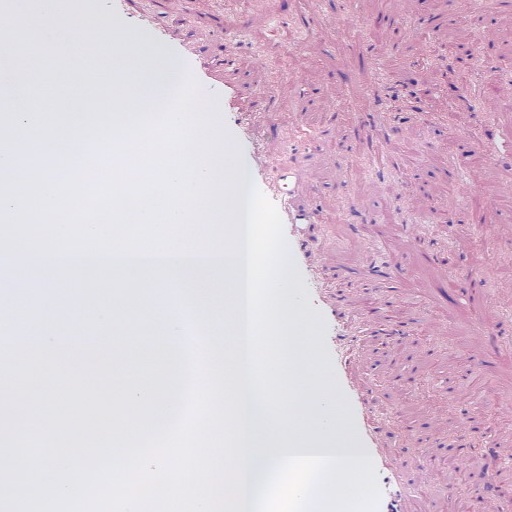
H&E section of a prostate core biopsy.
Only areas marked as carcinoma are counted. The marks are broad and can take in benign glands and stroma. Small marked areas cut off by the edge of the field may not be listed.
Benign prostatic tissue; no carcinoma.